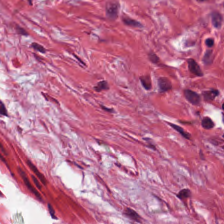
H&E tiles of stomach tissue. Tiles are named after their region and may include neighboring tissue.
Stroma.
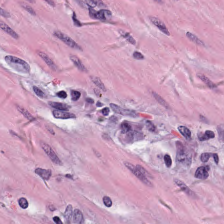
Muscle.
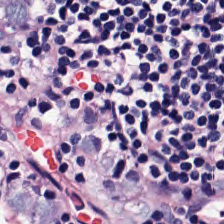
Lymphocyte aggregate.
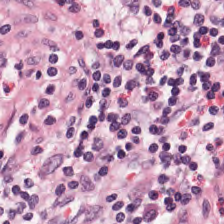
Lymphocyte aggregate.
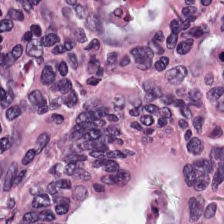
Tumor epithelium.
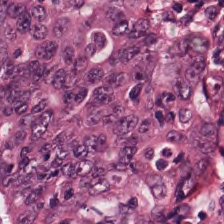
Tumor epithelium.